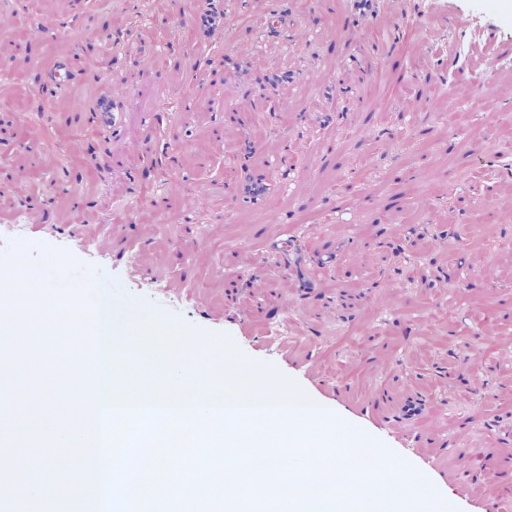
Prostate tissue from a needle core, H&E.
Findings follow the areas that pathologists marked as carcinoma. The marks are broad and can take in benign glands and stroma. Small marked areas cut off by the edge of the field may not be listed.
Benign prostatic tissue; no carcinoma.